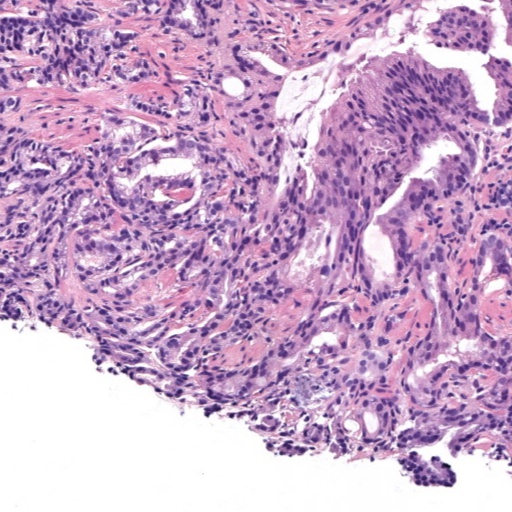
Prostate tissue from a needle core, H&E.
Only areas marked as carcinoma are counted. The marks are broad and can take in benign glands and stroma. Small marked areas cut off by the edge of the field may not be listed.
Adenocarcinoma, Gleason pattern 4 in about 10% of the tissue.
No cribriform glands.